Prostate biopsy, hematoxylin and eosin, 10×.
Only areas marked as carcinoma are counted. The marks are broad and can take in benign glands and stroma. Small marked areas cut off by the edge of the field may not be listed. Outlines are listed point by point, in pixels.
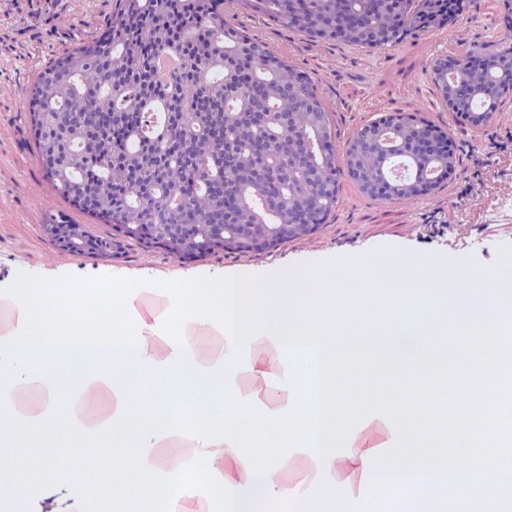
Adenocarcinoma of the prostate, Gleason pattern 4 in about 80% of the tissue.
There is a cribriform component.
Pattern 4:
28,239 97,270 252,261 316,237 347,193 429,201 511,109 511,0 105,0 35,57 19,100 43,211